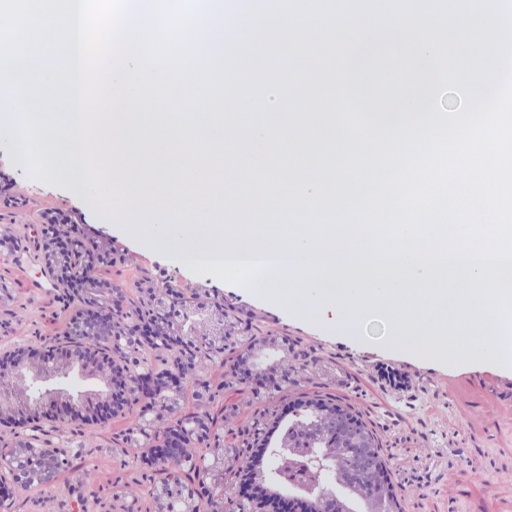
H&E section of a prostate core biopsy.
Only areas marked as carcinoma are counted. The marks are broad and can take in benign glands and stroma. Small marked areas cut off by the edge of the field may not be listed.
Diagnosis: adenocarcinoma
Gleason pattern 4: about 55% of the tissue